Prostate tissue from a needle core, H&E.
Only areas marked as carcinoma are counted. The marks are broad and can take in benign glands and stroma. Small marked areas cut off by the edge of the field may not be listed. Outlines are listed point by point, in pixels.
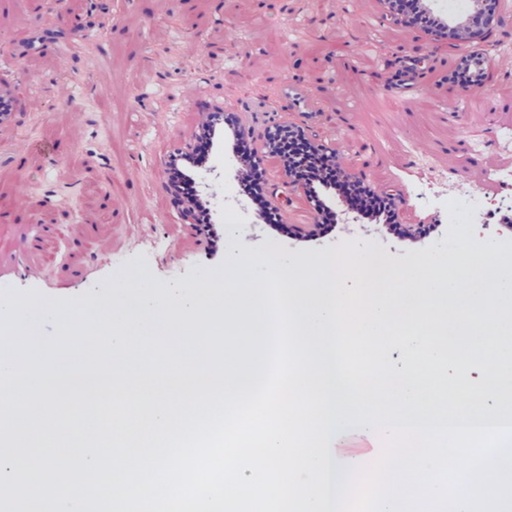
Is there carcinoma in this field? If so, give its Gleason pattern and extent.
Benign prostatic tissue; no carcinoma.